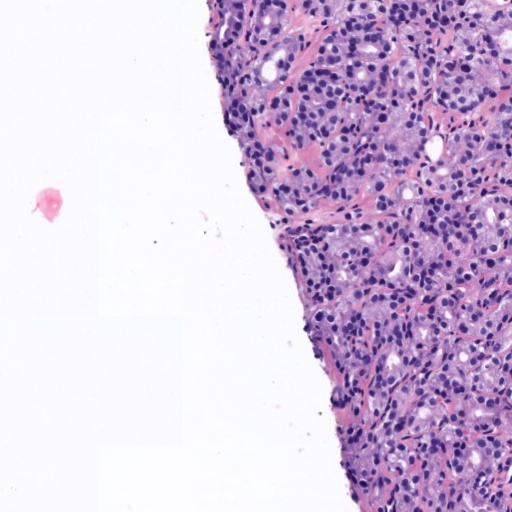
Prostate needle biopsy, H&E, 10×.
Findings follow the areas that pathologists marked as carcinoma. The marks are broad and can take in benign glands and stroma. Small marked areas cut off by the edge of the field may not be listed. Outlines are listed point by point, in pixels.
Adenocarcinoma, Gleason pattern 4 in nearly all of the tissue.
Cribriform pattern: absent.
Pattern 4:
220,0 373,511 511,511 511,0